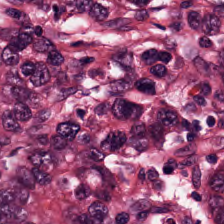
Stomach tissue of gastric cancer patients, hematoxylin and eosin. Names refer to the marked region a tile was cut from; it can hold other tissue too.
Tissue type: tumor epithelium.
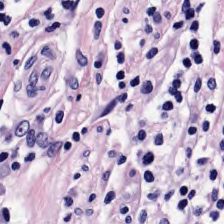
Tissue type: stroma.
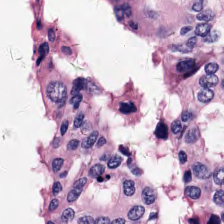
Tissue type: tumor epithelium.
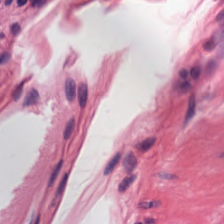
Tissue type: smooth muscle.